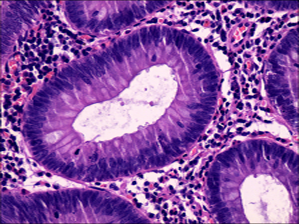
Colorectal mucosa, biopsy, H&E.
The findings are those of low-grade intraepithelial neoplasia.